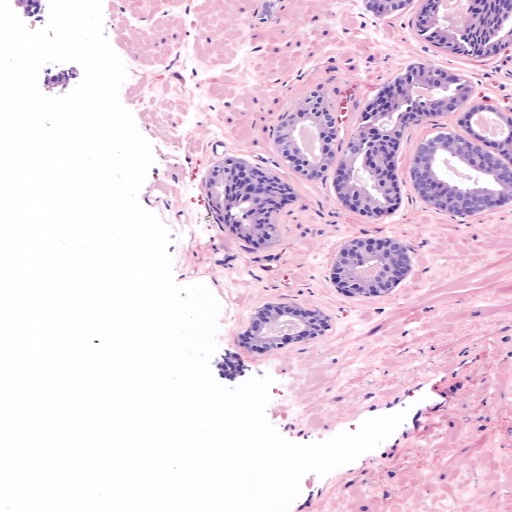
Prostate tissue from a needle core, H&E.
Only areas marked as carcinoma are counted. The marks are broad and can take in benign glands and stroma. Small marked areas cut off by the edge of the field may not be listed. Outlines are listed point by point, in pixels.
Adenocarcinoma, Gleason pattern 3 in about 30% and pattern 4 in under 5% of the tissue.
Pattern 3:
(511, 0) (361, 0) (407, 65) (344, 132) (325, 106) (322, 79) (275, 119) (274, 153) (301, 176) (334, 188) (344, 239) (314, 294) (259, 305) (234, 336) (244, 351) (264, 356) (320, 339) (363, 301) (407, 279) (412, 254) (397, 233) (402, 206) (464, 216) (511, 201) (511, 165) (457, 133) (453, 119) (478, 95) (511, 107)
Pattern 4:
(459, 114) (456, 125) (462, 133) (468, 133) (487, 149) (487, 146) (490, 150) (497, 150) (506, 158) (507, 164) (511, 164) (511, 112) (504, 107) (510, 107) (497, 105) (494, 101) (478, 102)